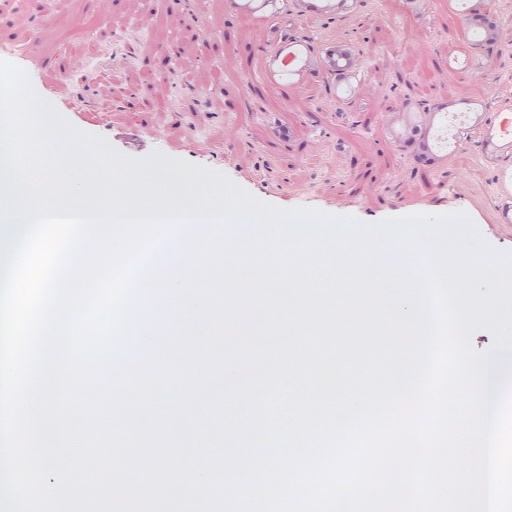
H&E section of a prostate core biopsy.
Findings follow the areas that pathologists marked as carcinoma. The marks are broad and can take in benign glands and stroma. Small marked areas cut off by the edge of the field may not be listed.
Prostatic adenocarcinoma, Gleason pattern 4 in about 25% of the tissue.
Cribriform pattern: absent.